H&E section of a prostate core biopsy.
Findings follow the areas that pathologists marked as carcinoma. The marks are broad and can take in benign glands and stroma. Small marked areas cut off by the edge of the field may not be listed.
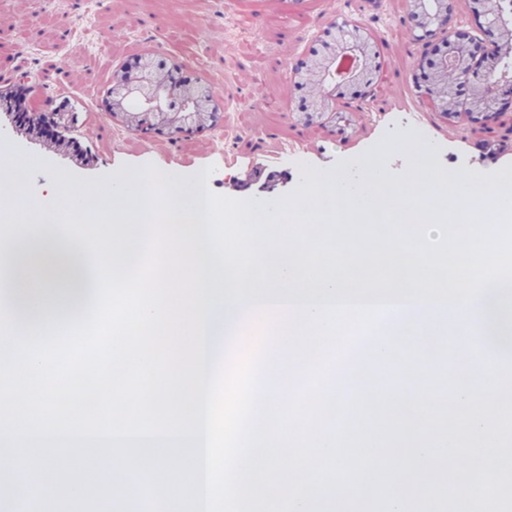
Adenocarcinoma, Gleason pattern 3 in about 50% of the tissue.